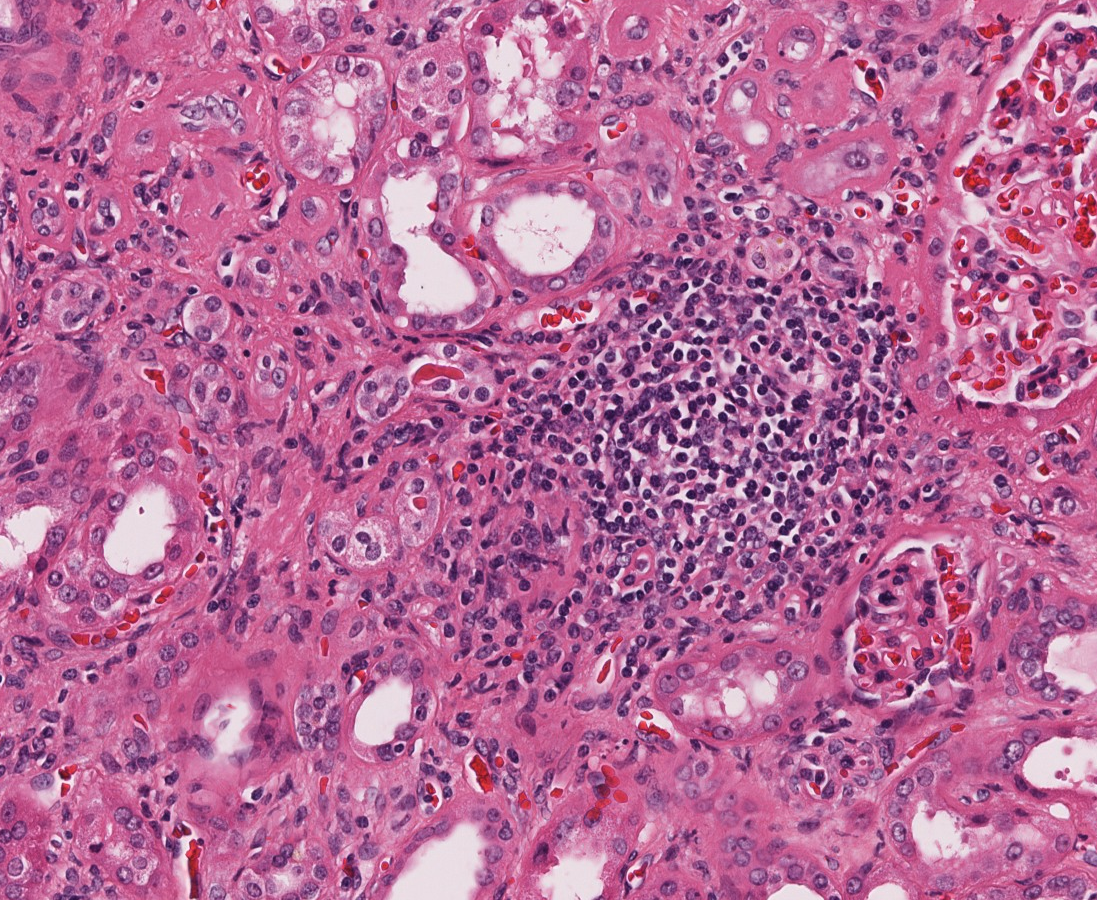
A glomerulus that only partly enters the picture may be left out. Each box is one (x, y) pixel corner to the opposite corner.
Renal histology.
One normal glomerulus.
Normal:
- (925, 0) to (1096, 419) (cut by the edge)